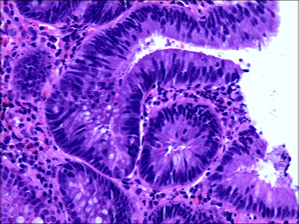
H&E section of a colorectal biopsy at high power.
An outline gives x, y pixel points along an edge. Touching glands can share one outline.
Impression: low-grade dysplasia (intraepithelial neoplasia).
Glands:
(0, 165) (0, 223) (59, 223) (22, 178)
(47, 52) (39, 51) (27, 58) (19, 59) (14, 71) (23, 94) (35, 96) (35, 87) (50, 74) (49, 55)
(19, 12) (25, 18) (55, 23) (63, 22) (80, 0) (15, 0)
(298, 2) (258, 0) (235, 13) (218, 7) (206, 18) (155, 6) (132, 12) (63, 70) (47, 100) (56, 144) (127, 177) (151, 89) (173, 77) (236, 80) (251, 124) (210, 176) (212, 188) (237, 209) (255, 203) (263, 215) (298, 218)
(60, 165) (61, 198) (75, 223) (127, 223) (126, 197) (110, 181) (82, 163)
(84, 22) (100, 24) (110, 20) (123, 11) (130, 0) (92, 0) (83, 15)
(207, 110) (189, 103) (174, 104) (150, 119) (143, 134) (140, 176) (160, 185) (183, 184) (202, 172) (219, 137) (216, 122)
(149, 217) (149, 223) (216, 223) (212, 217) (182, 204) (153, 210)